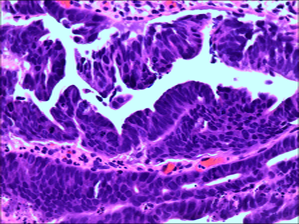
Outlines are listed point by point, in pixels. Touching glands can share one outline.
Endoscopic biopsy of the large bowel, hematoxylin and eosin.
The findings are those of adenocarcinoma.
Tumor epithelium:
0,0 0,10 28,17 46,12 66,27 83,23 73,31 79,43 93,41 101,30 109,27 105,16 93,11 87,0
0,24 0,53 7,48 28,53 30,67 26,71 23,87 33,90 39,99 46,100 52,88 64,75 64,50 60,42 39,40 48,32 40,20 27,26
0,67 0,134 11,131 57,142 78,136 88,150 104,149 117,154 140,147 149,158 196,159 231,146 263,143 298,118 298,93 269,111 276,100 274,95 259,93 251,101 246,88 218,87 216,100 206,84 188,81 168,89 156,101 153,111 132,113 118,134 112,123 95,112 71,85 51,109 63,126 61,129 35,104 12,97 15,72
298,132 232,164 165,177 92,171 27,152 0,152 0,196 27,204 43,221 164,223 205,215 224,220 249,212 243,223 273,223 298,215 298,156 266,162 298,147
205,15 187,15 170,24 154,23 144,36 131,38 127,32 88,59 75,50 78,73 103,97 115,81 114,63 128,87 147,87 157,74 167,73 176,58 192,58 200,51 196,30
214,18 212,41 221,61 238,70 277,72 298,81 297,34 272,34 260,20 254,28 235,18